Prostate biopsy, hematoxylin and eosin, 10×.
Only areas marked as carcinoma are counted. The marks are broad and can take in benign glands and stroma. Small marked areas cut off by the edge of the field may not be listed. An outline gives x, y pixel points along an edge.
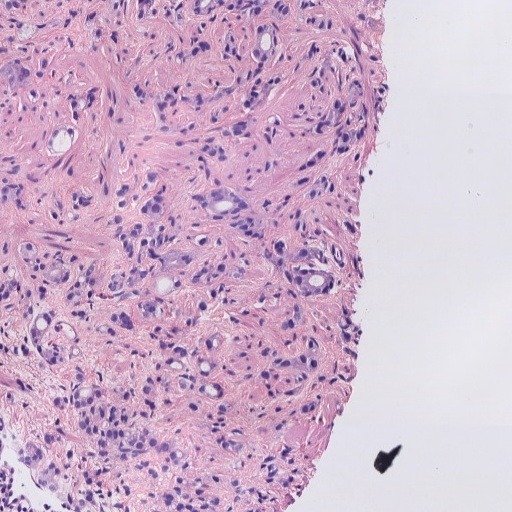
Prostatic adenocarcinoma, Gleason pattern 5 in nearly all of the tissue.
Pattern 5:
0,0 7,448 85,511 278,511 315,458 284,439 331,389 380,0